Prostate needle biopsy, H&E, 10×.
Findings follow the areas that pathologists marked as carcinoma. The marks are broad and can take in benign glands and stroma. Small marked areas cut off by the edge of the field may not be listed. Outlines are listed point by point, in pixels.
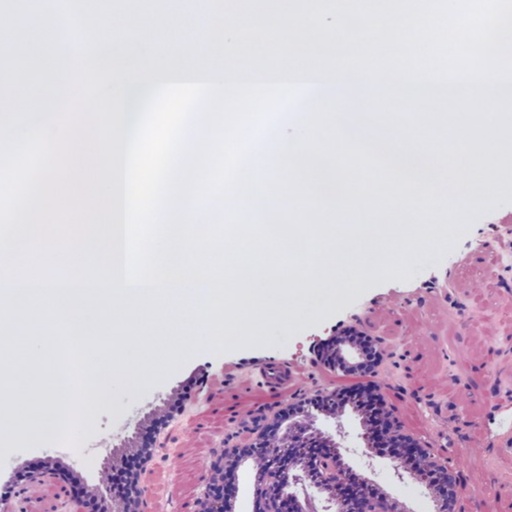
No carcinoma. Benign prostate.